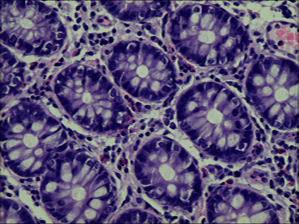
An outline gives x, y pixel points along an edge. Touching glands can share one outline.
Colorectal biopsy, H&E, 400×.
The tissue shows bland colorectal crypts without dysplasia.
Glands:
0,0 0,38 6,44 22,49 25,55 38,56 62,45 64,26 56,13 39,0
0,45 0,97 6,94 20,92 25,84 22,75 24,63 18,63 12,53 6,47
20,98 10,109 10,116 0,120 0,154 4,164 20,176 37,176 44,171 45,163 67,146 65,133 39,105
0,197 0,223 36,223 25,208 19,209 11,199
74,149 58,159 56,169 46,174 40,197 63,223 103,223 115,209 115,187 109,184 100,163 83,148
59,73 55,92 76,123 98,133 110,134 121,128 124,102 106,78 76,64
101,0 108,12 123,20 159,16 169,4 169,0
109,59 116,83 134,96 159,99 181,82 174,79 171,62 164,53 139,41 121,41
116,223 159,223 153,215 147,212 142,212 135,209 128,209 118,218
148,141 135,160 135,173 147,195 190,211 201,193 191,156 170,141
170,27 176,48 189,61 200,65 231,60 250,42 247,30 217,4 186,5 178,11
192,85 176,104 181,128 208,154 223,161 244,159 252,137 245,108 215,82
207,200 210,223 278,223 266,198 249,190 219,186
260,59 247,78 248,96 267,123 280,129 298,127 298,64 280,58